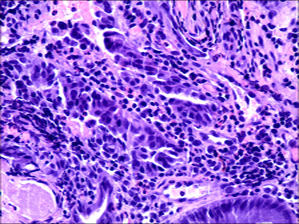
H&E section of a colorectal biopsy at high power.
Impression: adenocarcinoma.